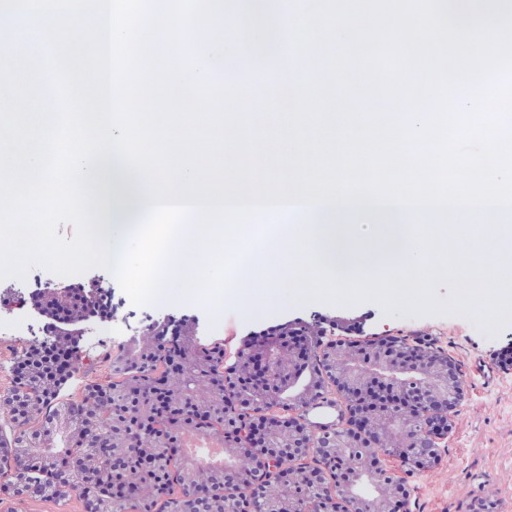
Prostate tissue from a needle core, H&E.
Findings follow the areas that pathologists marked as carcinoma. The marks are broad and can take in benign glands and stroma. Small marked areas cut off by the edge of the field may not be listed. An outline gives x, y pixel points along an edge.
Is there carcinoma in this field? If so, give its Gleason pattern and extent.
Yes: adenocarcinoma, Gleason pattern 4.
Pattern 4 in about 85% of the tissue.
Pattern 4:
509,510 478,377 435,326 0,354 0,511